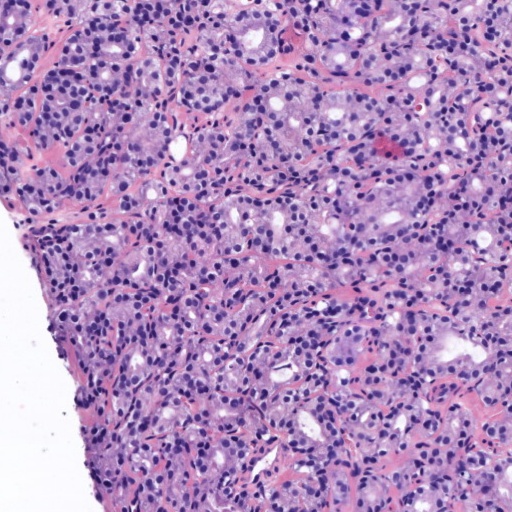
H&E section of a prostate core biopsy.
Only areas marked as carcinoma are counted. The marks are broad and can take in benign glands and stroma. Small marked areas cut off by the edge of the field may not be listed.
Prostatic adenocarcinoma, Gleason pattern 4 in nearly all of the tissue.
Cribriform pattern: absent.